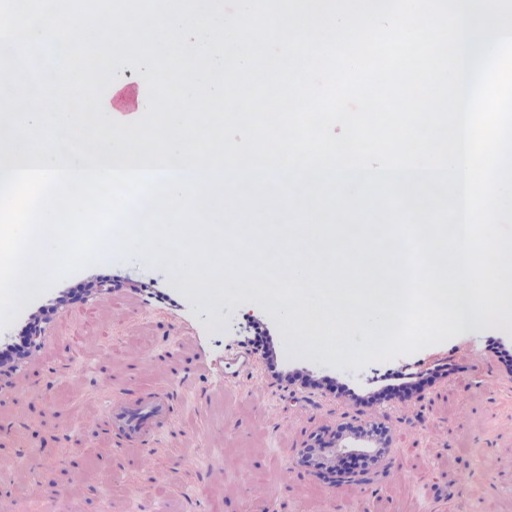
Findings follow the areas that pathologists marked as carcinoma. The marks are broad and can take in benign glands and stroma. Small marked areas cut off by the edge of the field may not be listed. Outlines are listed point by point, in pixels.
Prostate tissue from a needle core, H&E.
No carcinoma. Benign prostate.